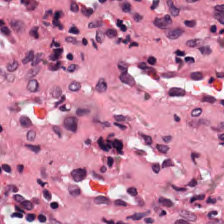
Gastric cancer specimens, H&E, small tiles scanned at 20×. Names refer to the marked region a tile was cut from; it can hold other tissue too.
Tissue type: stroma.
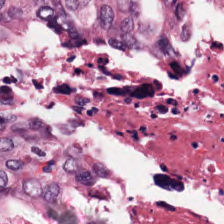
Tissue type: debris.
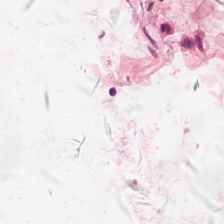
Tissue type: mucus.
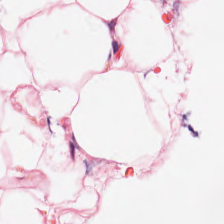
Tissue type: adipose tissue.